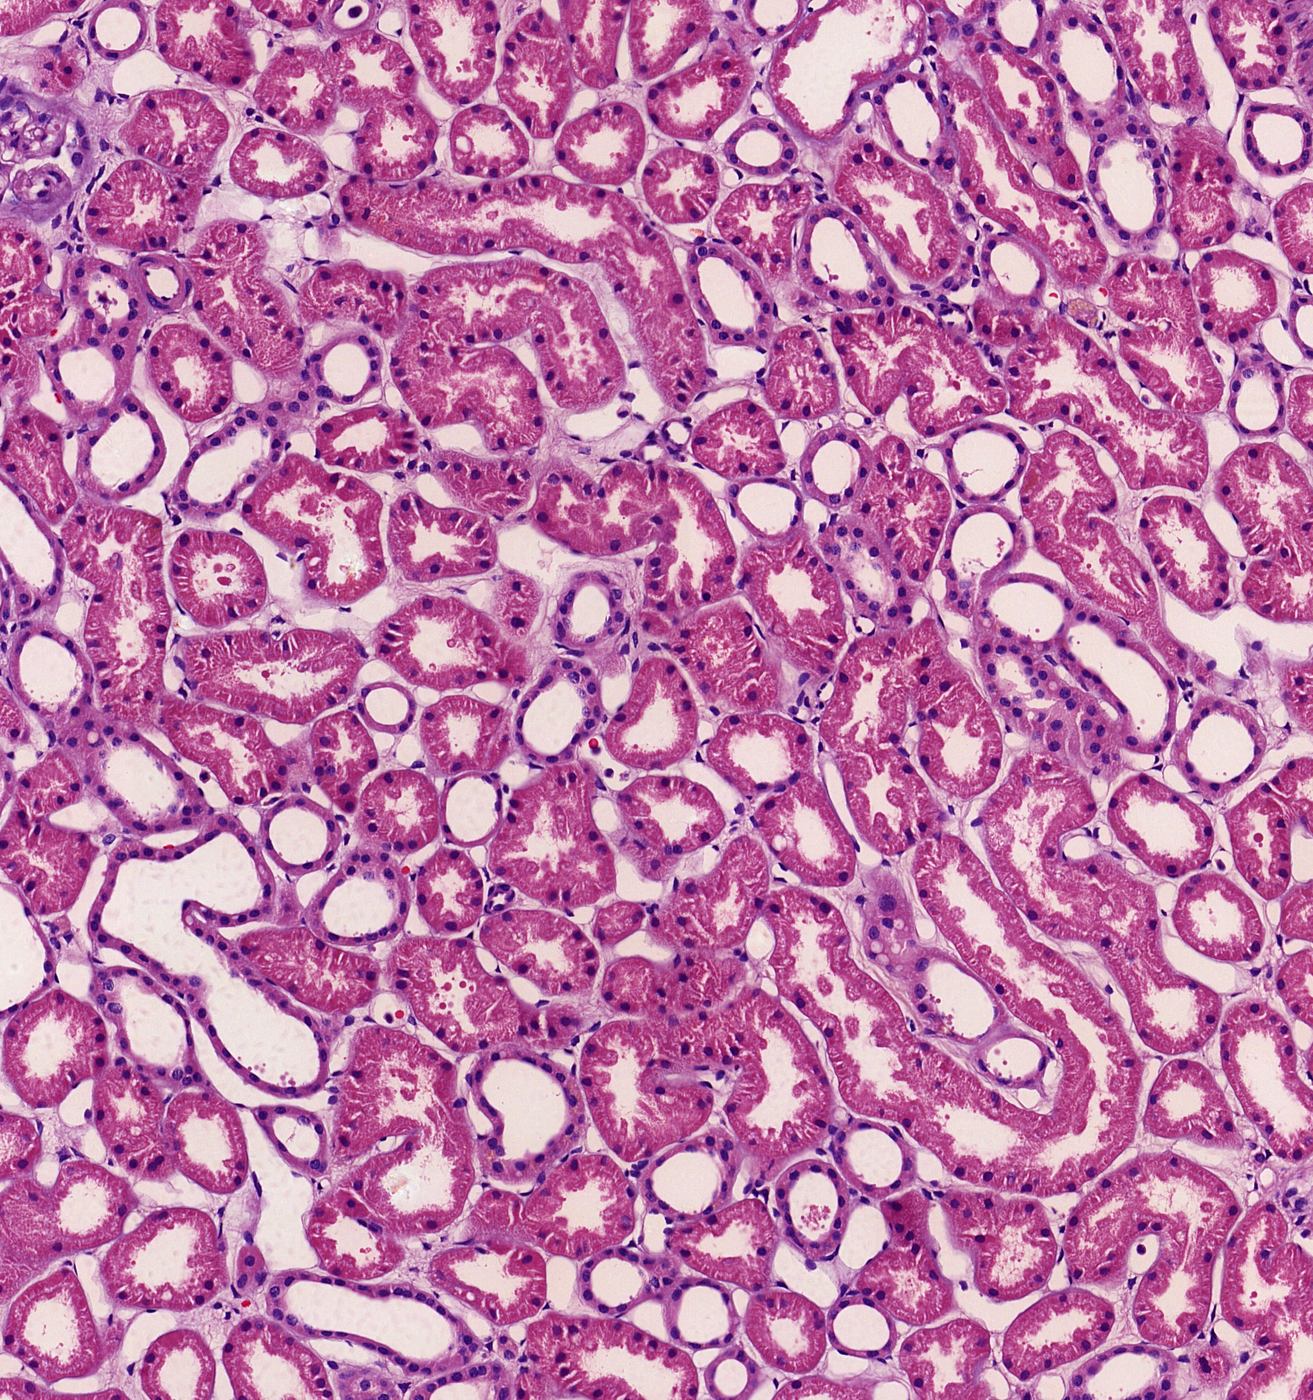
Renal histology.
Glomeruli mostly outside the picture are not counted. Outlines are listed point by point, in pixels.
No whole glomerulus in this field.